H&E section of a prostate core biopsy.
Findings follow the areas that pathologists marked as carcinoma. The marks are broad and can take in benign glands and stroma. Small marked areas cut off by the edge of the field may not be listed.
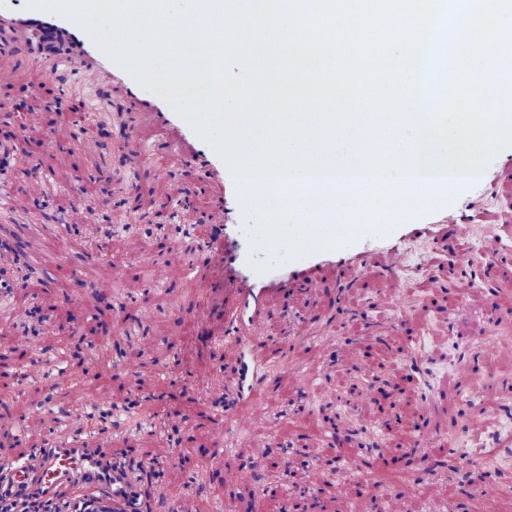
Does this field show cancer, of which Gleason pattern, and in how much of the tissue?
Benign prostatic tissue; no carcinoma.